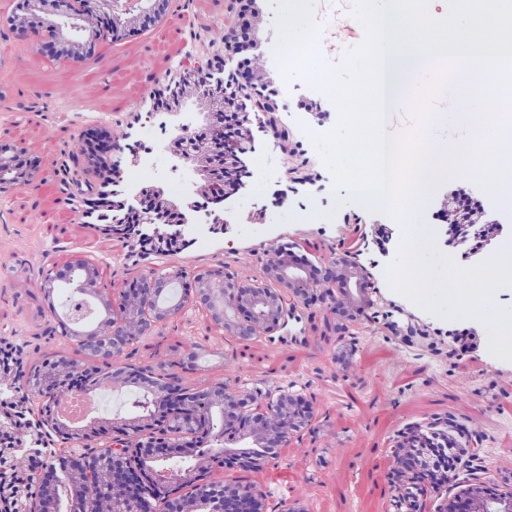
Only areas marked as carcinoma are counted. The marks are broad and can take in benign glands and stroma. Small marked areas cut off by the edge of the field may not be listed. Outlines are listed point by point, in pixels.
Prostate tissue from a needle core, H&E.
Adenocarcinoma of the prostate, Gleason pattern 3 in about 40% of the tissue.
Pattern 3:
(0, 273) (0, 298) (31, 285) (64, 348) (33, 358) (26, 343) (0, 334) (1, 511) (265, 511) (250, 490) (194, 484) (283, 455) (315, 428) (313, 406) (292, 391) (263, 399) (252, 388) (186, 390) (125, 369) (127, 357) (159, 324) (208, 304) (221, 308) (227, 342) (277, 337) (306, 310) (346, 327) (378, 323) (378, 300) (359, 270) (285, 252) (269, 256) (250, 285) (225, 264) (128, 281) (91, 254) (60, 250) (38, 277)
(0, 86) (0, 197) (37, 193) (41, 187) (41, 176) (37, 173) (32, 159) (22, 157) (5, 140) (1, 129) (1, 117) (7, 105) (9, 93) (3, 86)
(0, 74) (26, 47) (55, 65) (99, 61) (109, 44) (139, 44) (158, 34) (184, 0) (11, 1) (3, 17) (11, 48) (0, 51)
(384, 439) (384, 511) (511, 511) (509, 494) (482, 484) (455, 489) (433, 511) (428, 505) (437, 490) (459, 482) (476, 465) (476, 452) (457, 425) (413, 418)